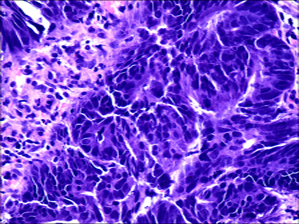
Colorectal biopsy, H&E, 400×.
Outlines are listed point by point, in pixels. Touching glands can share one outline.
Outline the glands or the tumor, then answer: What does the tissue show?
Tumor epithelium:
0,45 16,53 30,38 39,40 56,24 78,22 90,0 0,0
0,196 0,223 276,220 282,200 265,188 298,189 298,117 274,119 294,82 275,8 126,0 110,69 67,108 73,137 55,126 23,188
Adenocarcinoma.